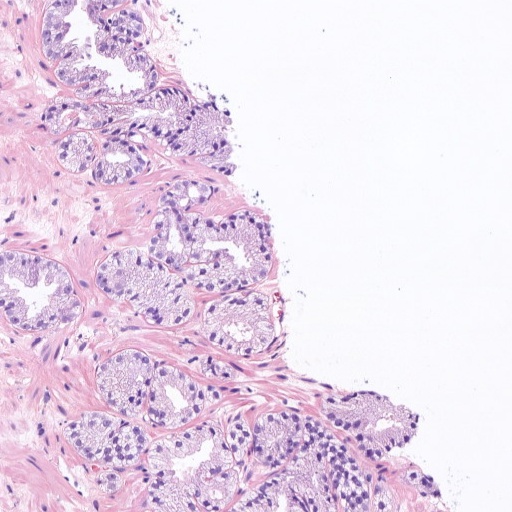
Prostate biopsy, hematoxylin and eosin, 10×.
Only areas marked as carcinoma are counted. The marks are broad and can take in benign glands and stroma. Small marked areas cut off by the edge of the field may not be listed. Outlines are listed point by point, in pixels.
Adenocarcinoma, Gleason pattern 3 in about 90% of the tissue.
Pattern 3:
(26, 0) (16, 111) (39, 205) (0, 221) (0, 363) (63, 511) (369, 508) (422, 416) (373, 387) (267, 386) (288, 309) (273, 217) (233, 190) (218, 92) (153, 55) (150, 24) (179, 25) (149, 0)